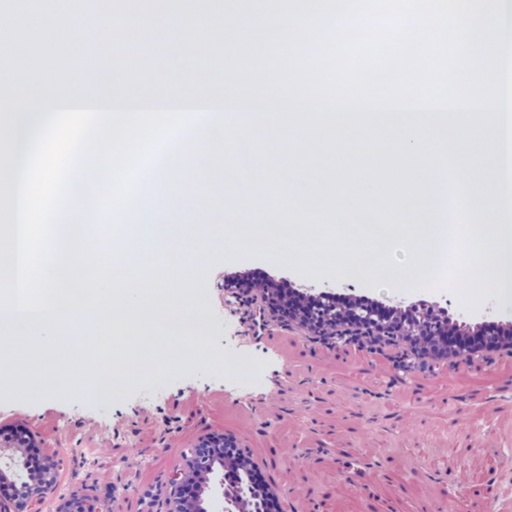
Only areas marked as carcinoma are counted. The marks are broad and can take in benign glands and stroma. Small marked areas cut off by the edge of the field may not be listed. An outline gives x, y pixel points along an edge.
Prostate tissue from a needle core, H&E.
No carcinoma. Benign prostate.